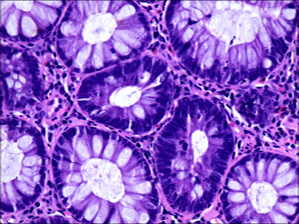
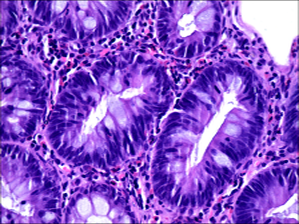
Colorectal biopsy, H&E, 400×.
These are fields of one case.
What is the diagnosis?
Low-grade intraepithelial neoplasia.